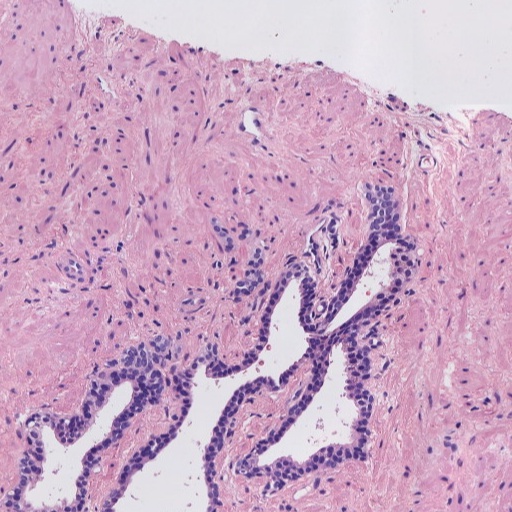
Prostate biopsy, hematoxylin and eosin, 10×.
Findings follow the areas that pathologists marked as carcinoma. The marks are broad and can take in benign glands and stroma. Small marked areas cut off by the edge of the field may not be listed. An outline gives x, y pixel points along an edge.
No carcinoma. Benign prostate.